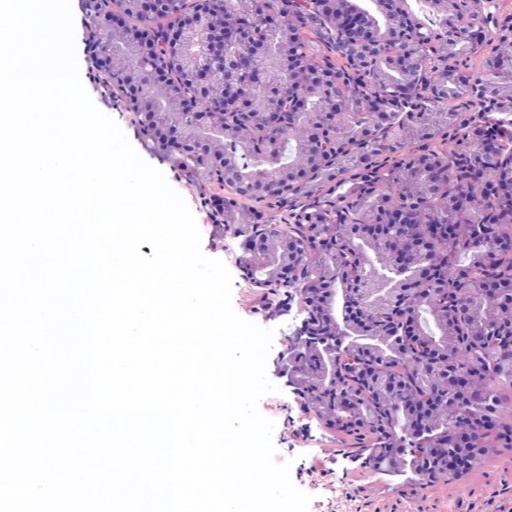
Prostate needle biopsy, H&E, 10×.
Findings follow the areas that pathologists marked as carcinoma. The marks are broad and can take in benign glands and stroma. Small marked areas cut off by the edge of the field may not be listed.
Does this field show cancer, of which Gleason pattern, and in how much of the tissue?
Yes: adenocarcinoma, Gleason pattern 4.
Pattern 4 in nearly all of the tissue.
No cribriform glands.